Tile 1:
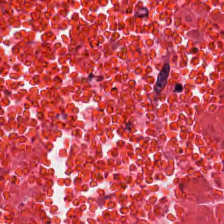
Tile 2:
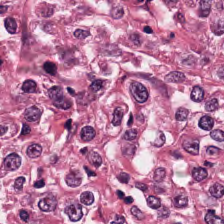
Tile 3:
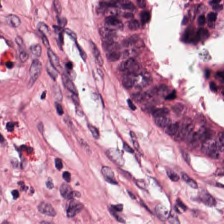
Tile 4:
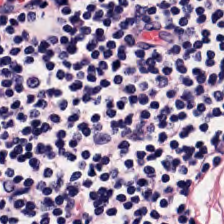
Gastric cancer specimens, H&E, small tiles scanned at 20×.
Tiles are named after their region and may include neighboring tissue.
Tile 1: debris.
Tile 2: tumor epithelium.
Tile 3: tumor epithelium.
Tile 4: lymphocyte aggregate.